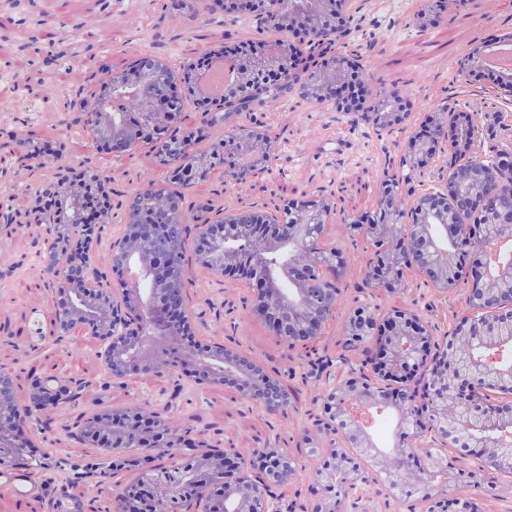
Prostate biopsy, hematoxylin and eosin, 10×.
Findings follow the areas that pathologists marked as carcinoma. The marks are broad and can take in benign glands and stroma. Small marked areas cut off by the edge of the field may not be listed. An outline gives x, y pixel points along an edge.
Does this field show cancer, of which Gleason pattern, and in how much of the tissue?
Yes: adenocarcinoma of the prostate, Gleason pattern 3.
Pattern 3 in about 90% of the tissue.
Pattern 3:
0,152 0,330 49,266 100,341 77,379 0,363 0,511 92,511 109,483 119,511 511,511 511,1 349,23 358,0 201,0 251,24 167,81 120,52 64,175 57,142